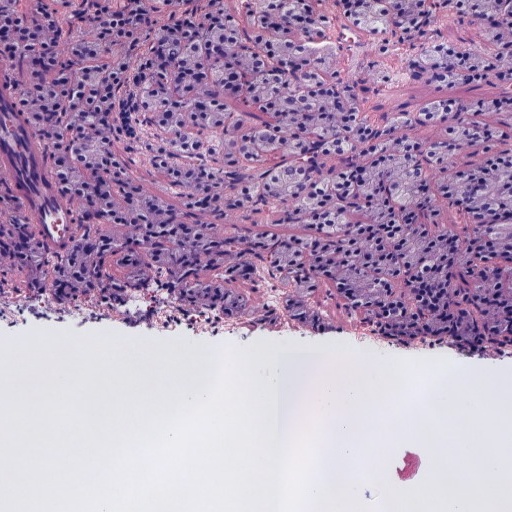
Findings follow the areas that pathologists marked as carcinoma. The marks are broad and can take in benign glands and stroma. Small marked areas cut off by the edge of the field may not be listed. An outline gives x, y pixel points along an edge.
Prostate biopsy, hematoxylin and eosin, 10×.
Adenocarcinoma, Gleason pattern 5 in nearly all of the tissue.
Pattern 5:
0,0 0,290 26,311 511,333 511,0